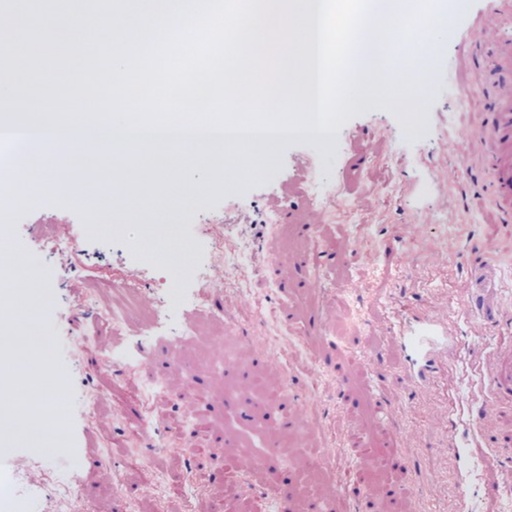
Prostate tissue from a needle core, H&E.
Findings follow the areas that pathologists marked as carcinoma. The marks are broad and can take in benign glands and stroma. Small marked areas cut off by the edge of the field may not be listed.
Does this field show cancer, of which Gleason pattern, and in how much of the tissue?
No carcinoma. Benign prostate.